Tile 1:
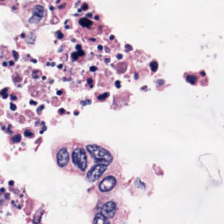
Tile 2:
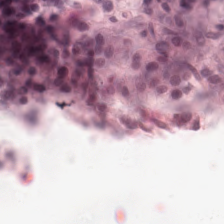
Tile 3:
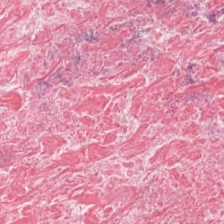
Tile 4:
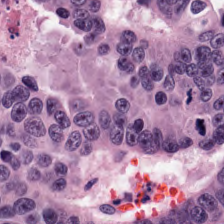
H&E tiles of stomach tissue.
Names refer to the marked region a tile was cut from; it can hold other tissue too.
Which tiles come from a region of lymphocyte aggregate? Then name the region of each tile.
None of them.
Tile 1: debris.
Tile 2: tumor epithelium.
Tile 3: debris.
Tile 4: tumor epithelium.